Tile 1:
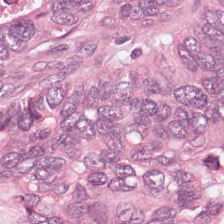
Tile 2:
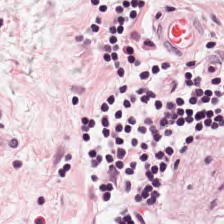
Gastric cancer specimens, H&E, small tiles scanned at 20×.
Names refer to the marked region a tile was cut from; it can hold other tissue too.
Tile 1: tumor epithelium.
Tile 2: lymphocyte aggregate.